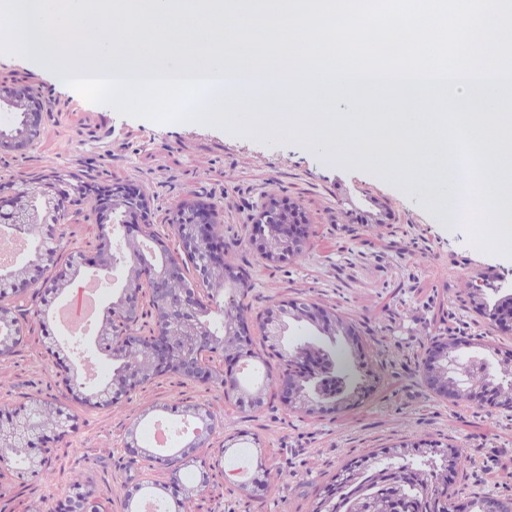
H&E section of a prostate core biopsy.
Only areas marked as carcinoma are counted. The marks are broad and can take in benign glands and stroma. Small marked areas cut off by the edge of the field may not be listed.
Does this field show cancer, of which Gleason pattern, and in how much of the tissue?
Yes: prostatic adenocarcinoma, Gleason patterns 3 and 4.
Pattern 3 in about 30% and pattern 4 in about 30% of the tissue.